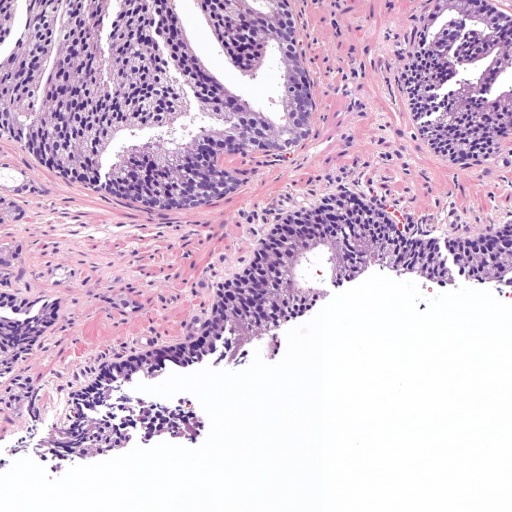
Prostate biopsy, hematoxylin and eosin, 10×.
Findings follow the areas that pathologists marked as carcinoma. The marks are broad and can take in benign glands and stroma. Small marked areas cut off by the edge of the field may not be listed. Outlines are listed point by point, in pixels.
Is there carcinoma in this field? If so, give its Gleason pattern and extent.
Yes: prostatic adenocarcinoma, Gleason pattern 4.
Pattern 4 in under 5% of the tissue.
Pattern 4:
12,190 0,192 0,244 20,239 35,226 35,207 23,201 18,194 5,191